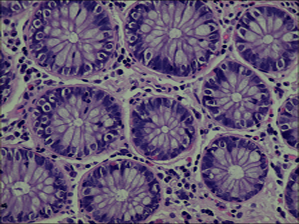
Colorectal mucosa, biopsy, H&E.
Findings: benign colorectal glands without dysplasia.